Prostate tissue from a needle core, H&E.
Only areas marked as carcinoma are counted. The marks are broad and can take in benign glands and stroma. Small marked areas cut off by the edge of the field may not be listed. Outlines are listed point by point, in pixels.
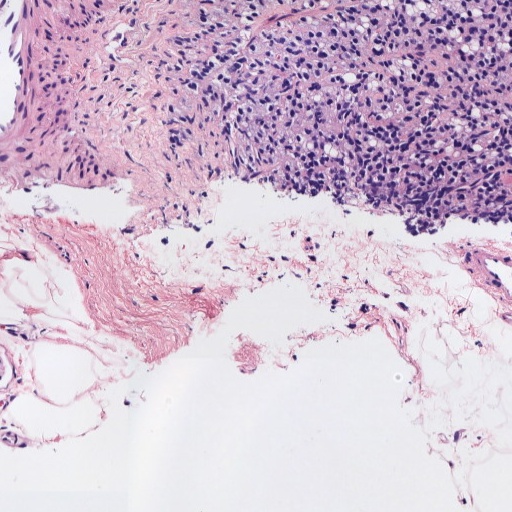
Diagnosis: adenocarcinoma of the prostate
Gleason pattern 4: about 40% of the tissue
Pattern 4:
(170, 8) (165, 146) (184, 161) (267, 166) (352, 200) (511, 210) (511, 0)